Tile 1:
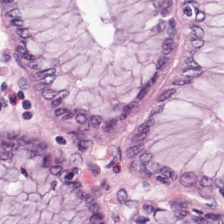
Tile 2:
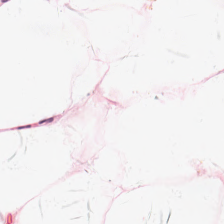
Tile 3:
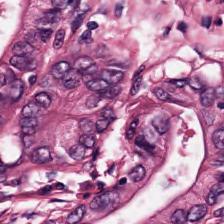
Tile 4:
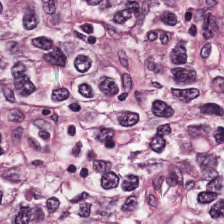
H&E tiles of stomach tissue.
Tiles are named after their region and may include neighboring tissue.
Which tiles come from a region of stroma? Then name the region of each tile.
None of them.
Tile 1: normal mucosa.
Tile 2: adipose tissue.
Tile 3: tumor epithelium.
Tile 4: tumor epithelium.